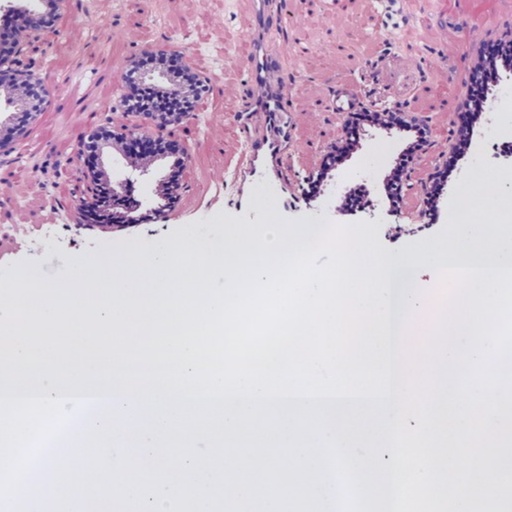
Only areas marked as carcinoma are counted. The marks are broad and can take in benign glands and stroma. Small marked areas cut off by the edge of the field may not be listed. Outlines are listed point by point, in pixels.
H&E section of a prostate core biopsy.
No carcinoma. Benign prostate.